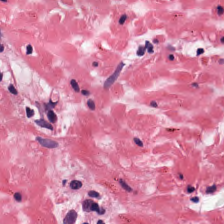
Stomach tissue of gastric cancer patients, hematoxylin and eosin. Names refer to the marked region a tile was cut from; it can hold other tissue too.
Region of muscle.
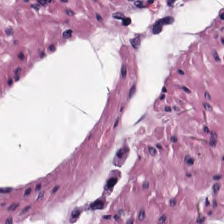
Region of muscle.
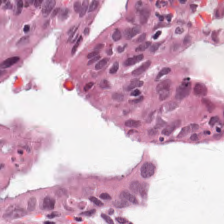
Region of tumor epithelium.
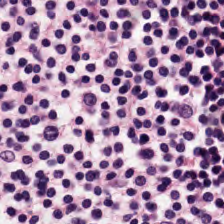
Region of lymphocyte aggregate.